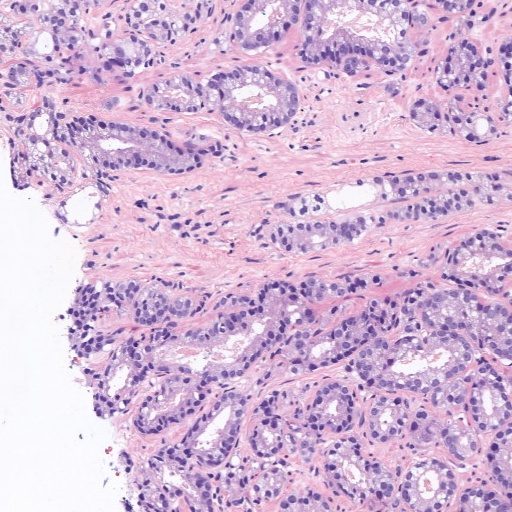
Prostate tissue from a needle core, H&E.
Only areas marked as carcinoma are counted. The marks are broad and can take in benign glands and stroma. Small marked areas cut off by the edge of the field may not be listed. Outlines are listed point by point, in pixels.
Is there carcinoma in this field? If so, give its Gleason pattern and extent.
Yes: prostatic adenocarcinoma, Gleason pattern 3.
Pattern 3 in about 80% of the tissue.
Pattern 3:
(0, 0) (0, 141) (48, 203) (372, 125) (511, 145) (511, 0)
(511, 219) (273, 272) (128, 244) (82, 261) (82, 375) (149, 511) (511, 511)